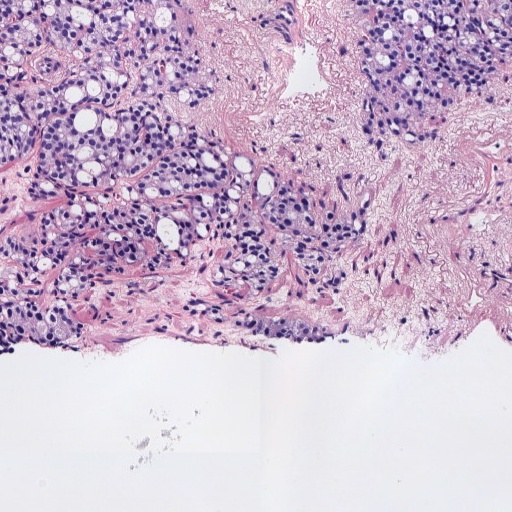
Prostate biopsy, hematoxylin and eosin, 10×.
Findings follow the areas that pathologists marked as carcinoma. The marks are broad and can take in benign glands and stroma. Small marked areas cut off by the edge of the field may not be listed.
Diagnosis: prostatic adenocarcinoma
Gleason pattern 4: about 65% of the tissue
No cribriform glands.